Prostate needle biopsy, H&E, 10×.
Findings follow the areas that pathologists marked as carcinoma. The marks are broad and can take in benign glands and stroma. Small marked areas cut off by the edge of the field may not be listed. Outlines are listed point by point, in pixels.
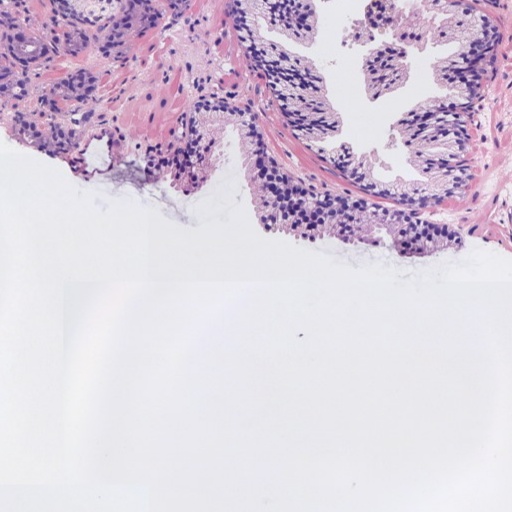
Adenocarcinoma, Gleason pattern 4 in about 15% of the tissue.
Pattern 4:
193,0 130,0 108,29 78,34 54,23 46,42 36,36 35,15 27,6 13,13 0,10 0,98 10,101 7,111 16,118 10,139 24,139 31,151 44,157 73,153 82,126 101,106 82,98 85,90 149,34 157,20 155,11 169,29